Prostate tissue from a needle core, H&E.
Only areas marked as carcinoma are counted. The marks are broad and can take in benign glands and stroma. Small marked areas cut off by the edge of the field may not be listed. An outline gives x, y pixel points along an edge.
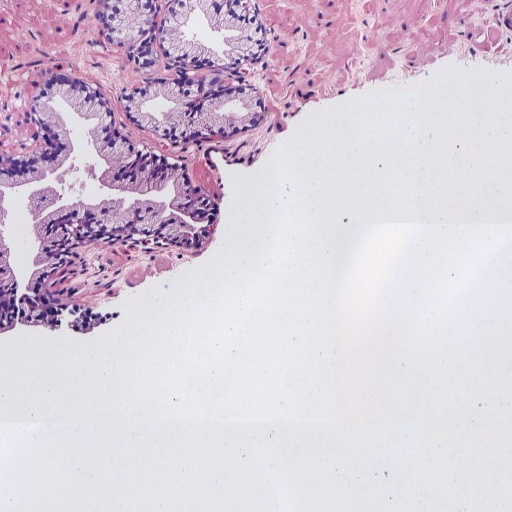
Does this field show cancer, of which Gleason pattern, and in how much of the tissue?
No carcinoma. Benign prostate.